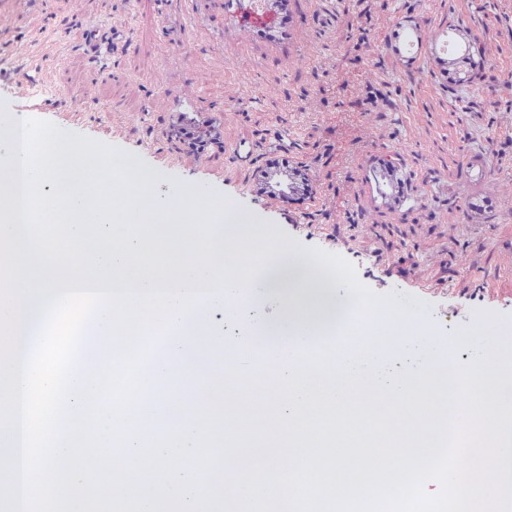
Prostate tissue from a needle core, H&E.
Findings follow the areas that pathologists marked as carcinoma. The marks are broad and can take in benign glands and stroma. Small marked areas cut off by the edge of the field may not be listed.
Diagnosis: adenocarcinoma of the prostate
Gleason pattern 3: about 10% of the tissue
Gleason pattern 4: under 5% of the tissue